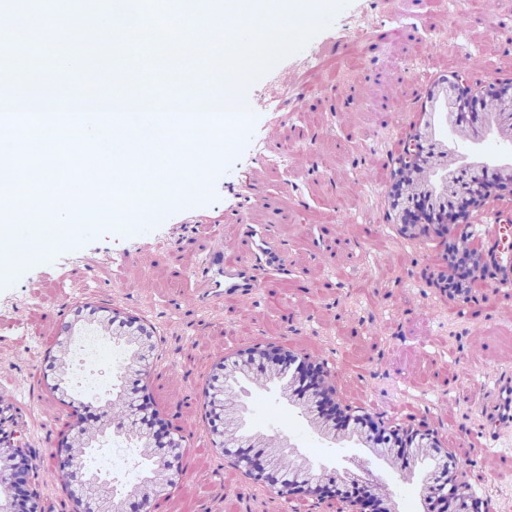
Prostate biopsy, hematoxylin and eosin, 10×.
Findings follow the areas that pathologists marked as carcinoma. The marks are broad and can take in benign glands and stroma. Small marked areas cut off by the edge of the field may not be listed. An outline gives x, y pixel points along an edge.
Benign prostatic tissue; no carcinoma.